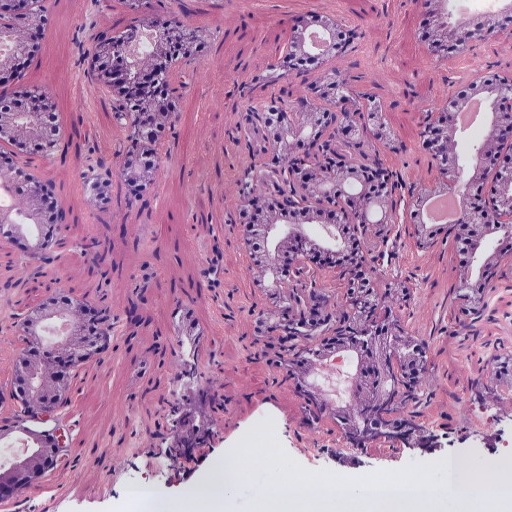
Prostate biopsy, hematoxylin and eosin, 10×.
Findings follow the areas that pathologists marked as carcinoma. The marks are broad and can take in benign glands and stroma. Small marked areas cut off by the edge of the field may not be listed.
Adenocarcinoma of the prostate, Gleason pattern 4 in about 55% and pattern 3 in about 15% of the tissue.
No cribriform glands.